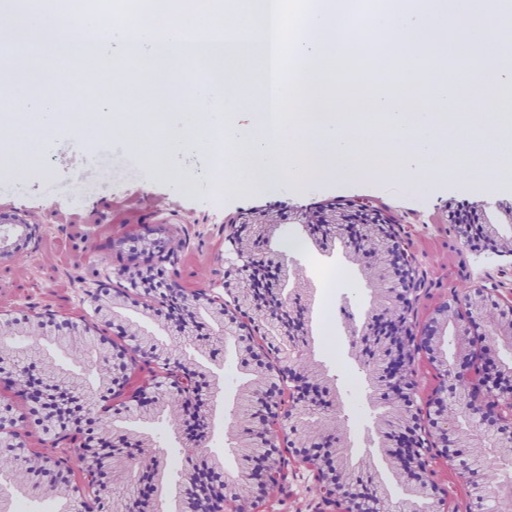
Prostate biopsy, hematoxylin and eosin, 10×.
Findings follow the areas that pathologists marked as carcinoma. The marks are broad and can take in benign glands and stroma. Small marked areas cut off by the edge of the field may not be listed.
Diagnosis: adenocarcinoma of the prostate
Gleason pattern 3: under 5% of the tissue